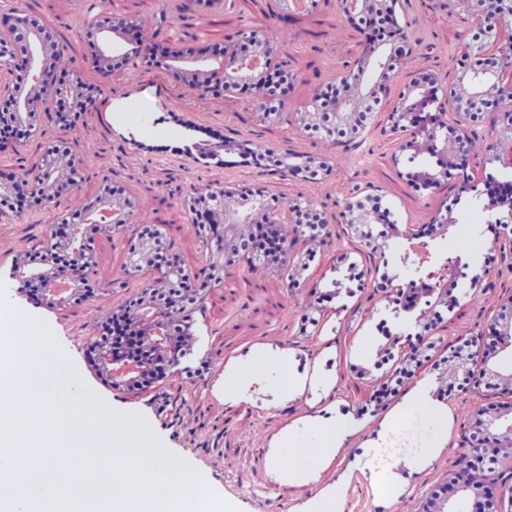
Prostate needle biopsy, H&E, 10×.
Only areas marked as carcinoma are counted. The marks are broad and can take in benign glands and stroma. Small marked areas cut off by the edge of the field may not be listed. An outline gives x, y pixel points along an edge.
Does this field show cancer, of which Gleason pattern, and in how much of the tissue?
Yes: prostatic adenocarcinoma, Gleason patterns 4 and 3.
Pattern 4 in about 40% and pattern 3 in about 5% of the tissue.
No cribriform glands.
Pattern 4:
0,0 0,156 35,134 56,99 49,119 54,136 0,167 0,216 11,230 21,229 24,214 80,189 68,133 103,98 99,81 132,64 160,70 209,102 253,96 242,112 265,135 290,130 317,145 310,153 258,157 244,185 191,194 178,222 141,233 122,261 124,273 154,278 90,342 83,361 110,388 142,391 163,380 194,341 193,310 234,263 296,290 319,269 331,241 371,251 410,237 368,189 328,205 286,191 297,180 332,176 342,152 364,137 411,135 430,123 444,84 435,68 379,122 389,84 406,61 412,0
131,190 121,185 110,185 59,226 50,237 28,242 20,233 13,233 13,270 18,292 60,315 66,315 69,311 93,302 96,292 93,257 95,243 105,224 120,221 130,212 135,203
Pattern 3:
511,296 493,319 489,343 477,363 473,390 487,405 464,423 468,462 431,480 406,511 449,511 458,495 469,496 467,511 511,511 511,370 498,368 498,357 511,353
423,0 446,14 475,9 479,25 456,47 449,71 452,111 465,126 499,118 511,134 511,0